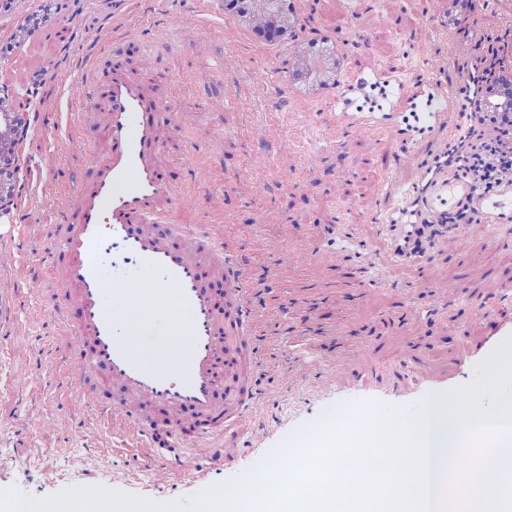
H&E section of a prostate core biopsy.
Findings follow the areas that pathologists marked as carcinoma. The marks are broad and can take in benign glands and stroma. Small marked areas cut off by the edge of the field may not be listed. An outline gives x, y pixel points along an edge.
Diagnosis: prostatic adenocarcinoma
Gleason pattern 3: about 20% of the tissue
Pattern 3:
96,0 0,0 0,220 24,202 22,177 37,144 39,99 13,74 12,64 41,28
200,0 239,27 296,103 319,110 331,130 408,140 379,218 391,261 429,265 464,232 511,227 511,32 481,34 483,0 448,1 465,56 458,98 348,63 323,27 286,0